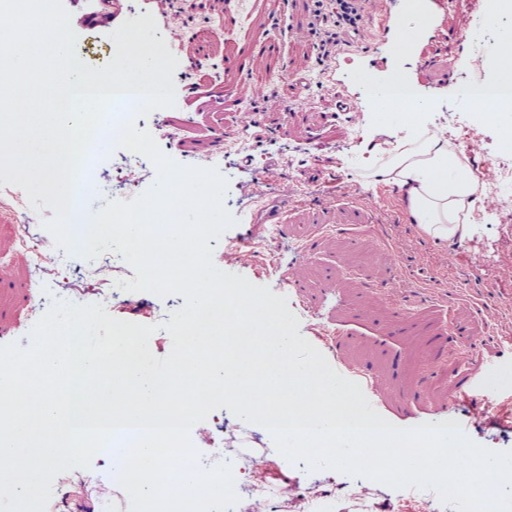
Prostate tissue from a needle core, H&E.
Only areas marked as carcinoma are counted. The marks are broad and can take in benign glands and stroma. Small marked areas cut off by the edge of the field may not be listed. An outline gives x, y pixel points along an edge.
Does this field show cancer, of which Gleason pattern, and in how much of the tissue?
Benign prostatic tissue; no carcinoma.